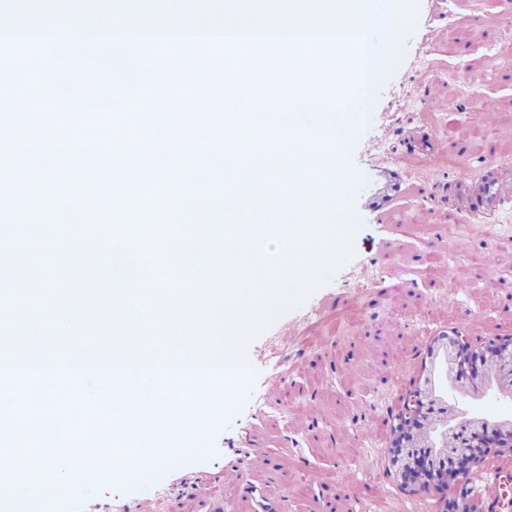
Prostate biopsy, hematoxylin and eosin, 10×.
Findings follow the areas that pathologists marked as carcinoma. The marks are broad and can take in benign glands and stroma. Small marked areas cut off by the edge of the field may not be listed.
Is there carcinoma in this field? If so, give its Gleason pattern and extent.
Benign prostatic tissue; no carcinoma.